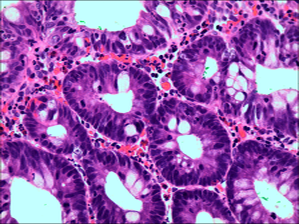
H&E section of a colorectal biopsy at high power.
Impression: low-grade intraepithelial neoplasia.